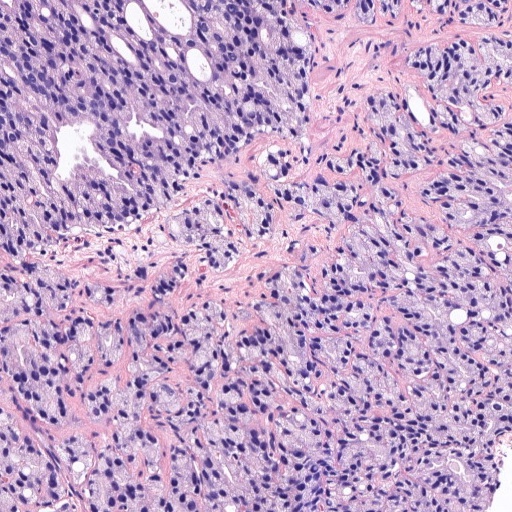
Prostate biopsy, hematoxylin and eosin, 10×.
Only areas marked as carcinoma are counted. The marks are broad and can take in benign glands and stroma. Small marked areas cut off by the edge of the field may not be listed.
Prostatic adenocarcinoma, Gleason pattern 4 in about 35% of the tissue.
Cribriform glands are present.